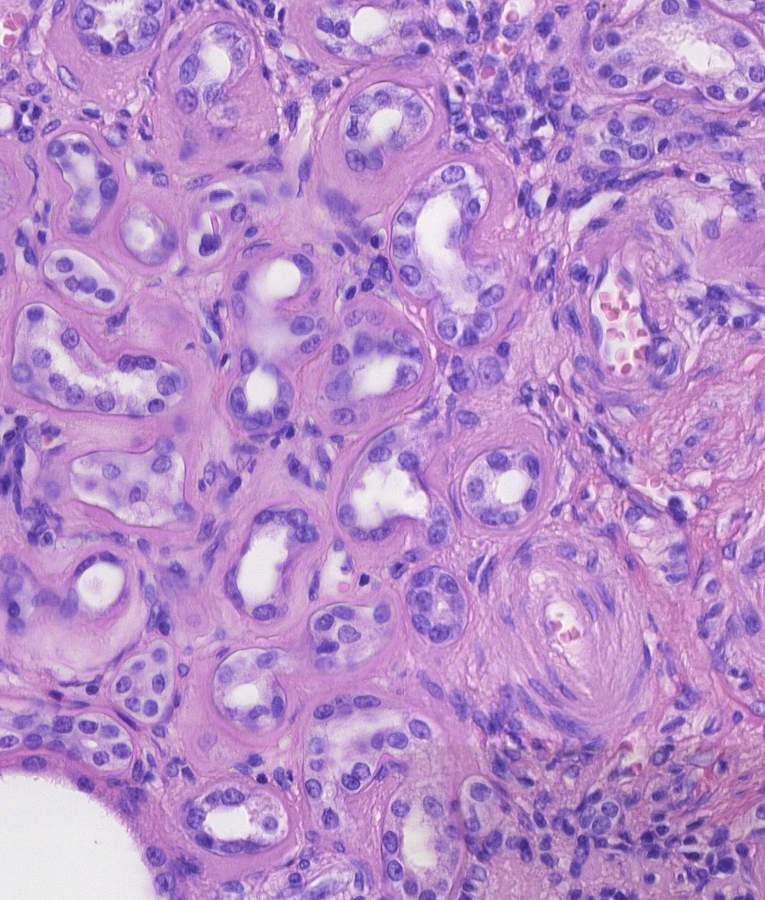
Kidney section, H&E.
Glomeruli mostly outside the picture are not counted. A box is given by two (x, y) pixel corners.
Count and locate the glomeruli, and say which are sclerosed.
No glomeruli in this field.